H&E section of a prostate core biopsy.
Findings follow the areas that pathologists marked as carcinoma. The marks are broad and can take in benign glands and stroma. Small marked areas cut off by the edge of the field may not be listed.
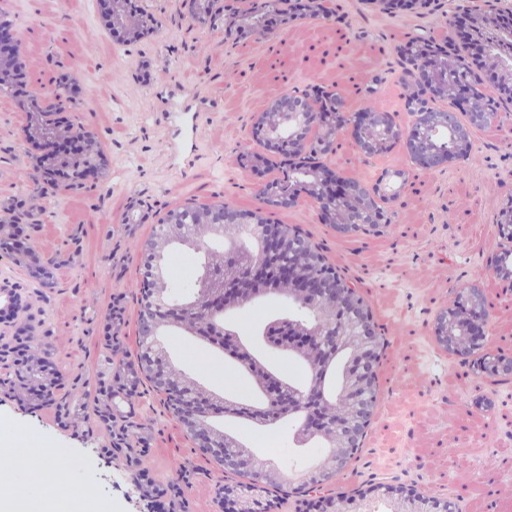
Prostatic adenocarcinoma, Gleason pattern 4 in about 45% and pattern 3 in about 15% of the tissue.
Cribriform glands are present.